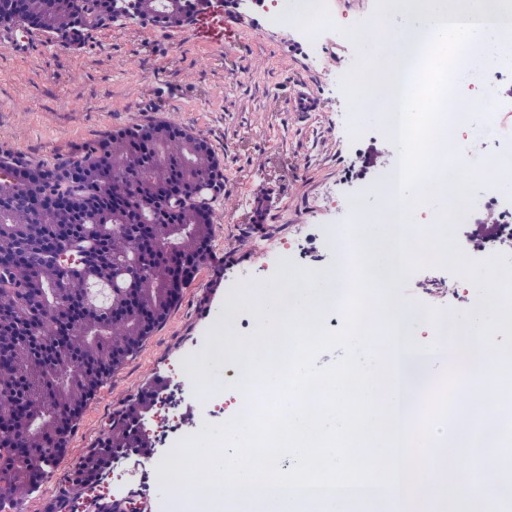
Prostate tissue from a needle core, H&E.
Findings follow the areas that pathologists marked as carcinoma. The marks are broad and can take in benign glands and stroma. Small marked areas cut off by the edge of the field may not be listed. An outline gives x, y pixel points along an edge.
Prostatic adenocarcinoma, Gleason pattern 4 in about 45% of the tissue.
Cribriform glands are present.
Pattern 4:
(186, 134) (0, 158) (0, 511) (22, 507) (208, 268) (222, 177)
(0, 21) (43, 44) (57, 44) (134, 21) (200, 21) (217, 15) (226, 0) (0, 0)